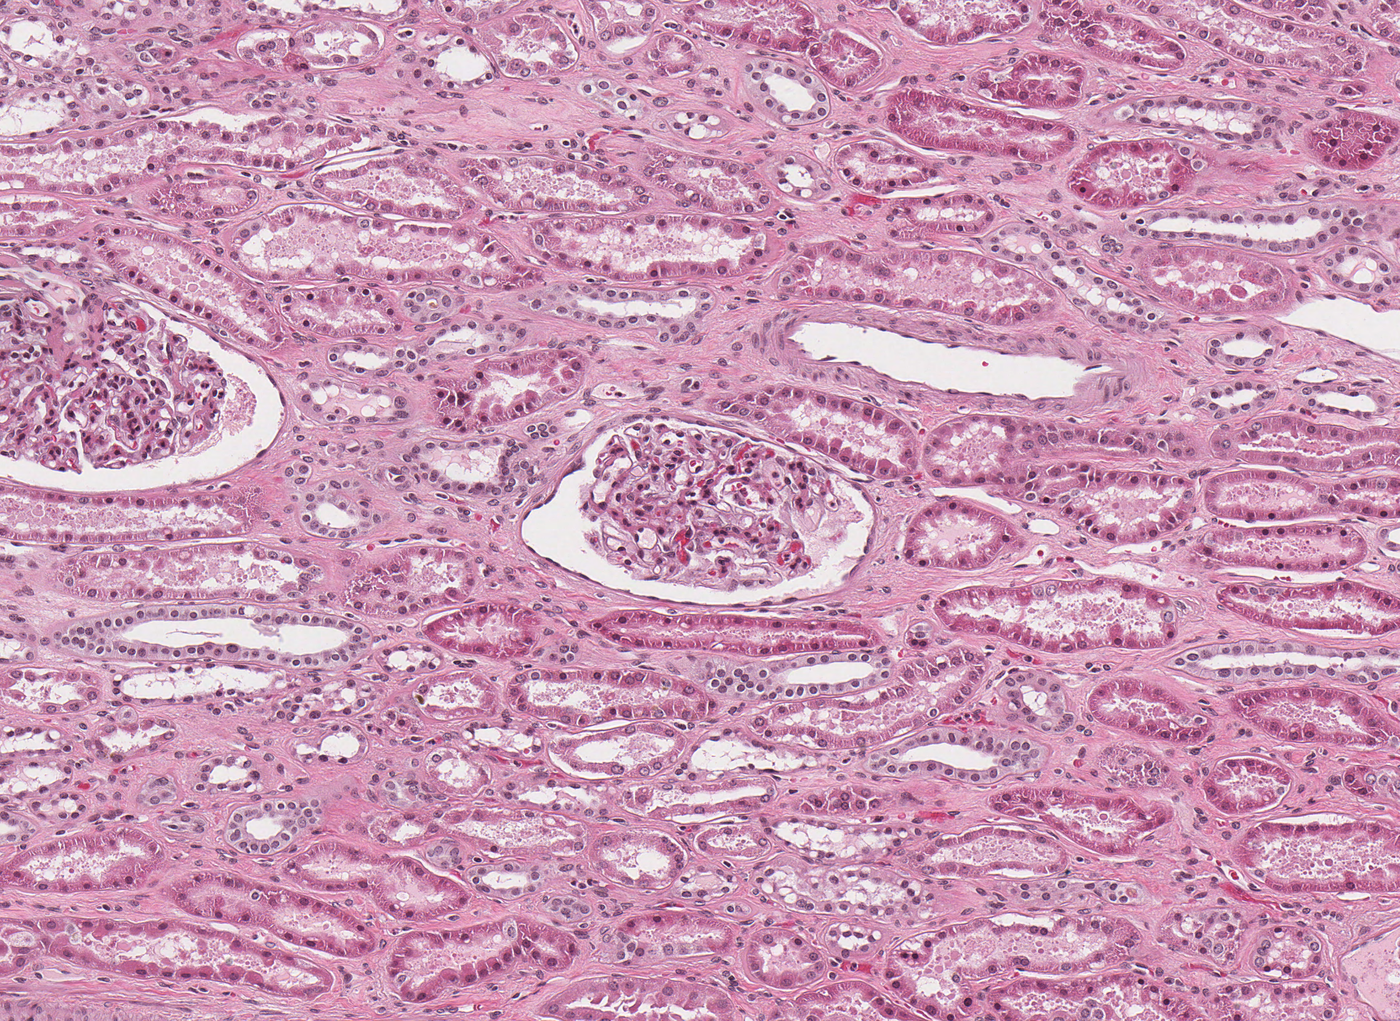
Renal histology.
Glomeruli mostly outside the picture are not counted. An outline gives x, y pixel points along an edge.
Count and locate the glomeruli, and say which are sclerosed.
2 glomeruli, none sclerotic.
Non-sclerosed:
- 0,283 0,480 114,500 191,492 271,466 292,421 288,389 237,332 106,283 (cut by the edge)
- 504,542 562,591 639,609 765,618 839,609 883,552 872,478 818,441 754,414 655,407 587,433